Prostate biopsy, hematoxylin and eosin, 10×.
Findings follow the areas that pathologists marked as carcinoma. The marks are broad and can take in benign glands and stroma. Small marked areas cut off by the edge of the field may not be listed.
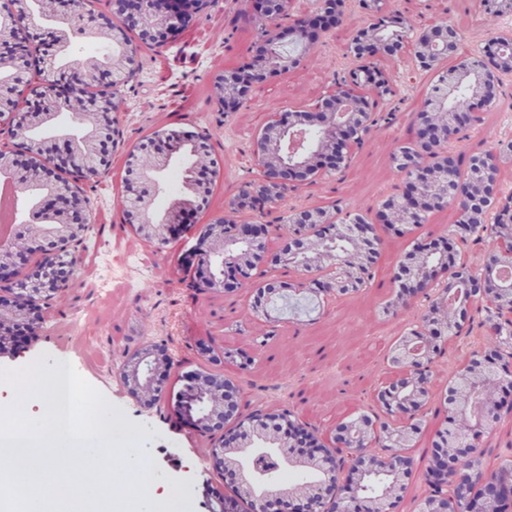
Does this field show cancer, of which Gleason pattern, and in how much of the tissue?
Yes: adenocarcinoma, Gleason pattern 3.
Pattern 3 in about 55% of the tissue.